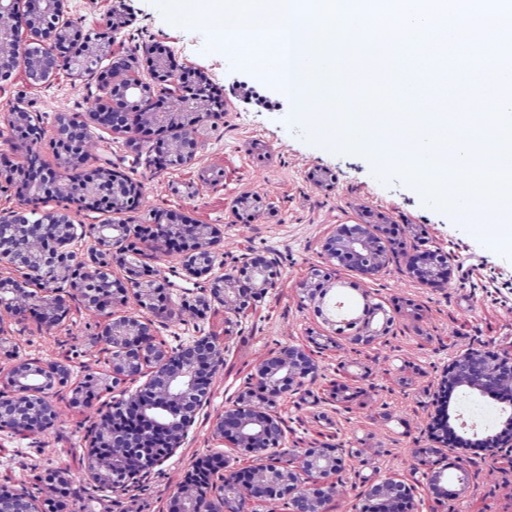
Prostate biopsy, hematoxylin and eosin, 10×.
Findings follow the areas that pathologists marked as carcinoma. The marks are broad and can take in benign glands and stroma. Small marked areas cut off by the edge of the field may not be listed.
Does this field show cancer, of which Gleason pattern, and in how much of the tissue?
Yes: adenocarcinoma, Gleason patterns 3 and 4.
Pattern 3 in about 10% and pattern 4 in about 5% of the tissue.